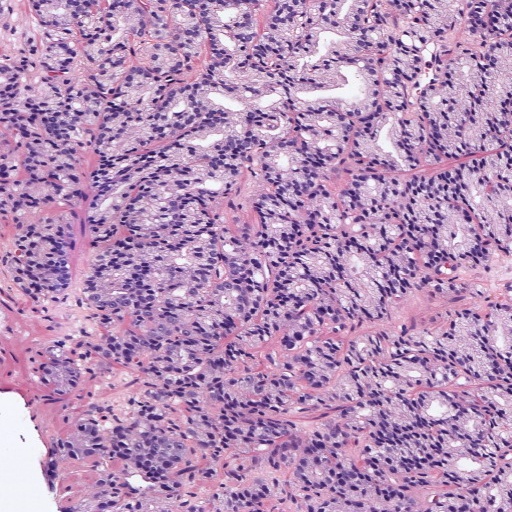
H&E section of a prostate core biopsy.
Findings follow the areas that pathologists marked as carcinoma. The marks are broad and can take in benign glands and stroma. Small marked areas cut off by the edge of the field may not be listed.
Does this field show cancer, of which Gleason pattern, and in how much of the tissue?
Yes: adenocarcinoma, Gleason pattern 4.
Pattern 4 in nearly all of the tissue.
No cribriform glands.